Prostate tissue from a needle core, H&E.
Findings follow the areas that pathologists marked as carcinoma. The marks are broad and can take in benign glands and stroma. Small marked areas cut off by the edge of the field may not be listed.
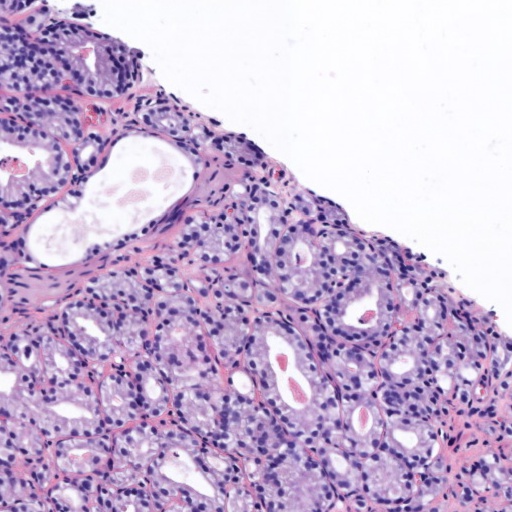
Adenocarcinoma, Gleason pattern 4 in about 80% of the tissue.
No cribriform glands.